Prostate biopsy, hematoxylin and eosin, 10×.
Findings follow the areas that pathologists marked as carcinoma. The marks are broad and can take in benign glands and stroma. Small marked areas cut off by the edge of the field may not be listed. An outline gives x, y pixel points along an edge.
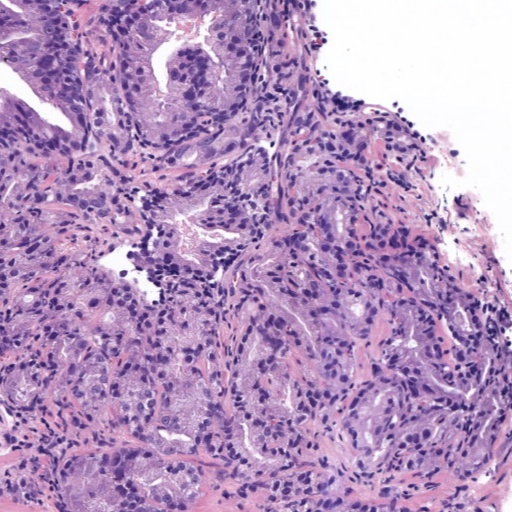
Adenocarcinoma, Gleason pattern 4 in about 80% of the tissue.
Pattern 4:
433,165 302,56 214,159 0,153 0,511 495,511 489,293